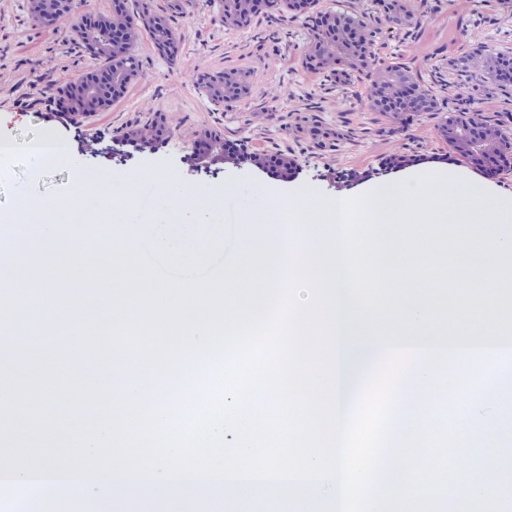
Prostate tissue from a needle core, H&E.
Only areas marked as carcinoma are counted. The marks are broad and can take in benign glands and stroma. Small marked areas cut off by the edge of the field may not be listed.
Diagnosis: adenocarcinoma
Gleason pattern 4: about 85% of the tissue
Cribriform pattern: absent.